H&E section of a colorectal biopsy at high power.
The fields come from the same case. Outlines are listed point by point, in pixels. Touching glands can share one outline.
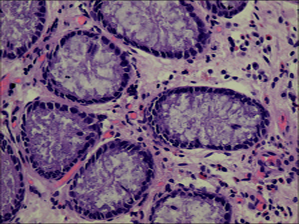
Crypts in the picture above:
(42, 0) (0, 0) (1, 56) (13, 58) (22, 55) (38, 37) (44, 21)
(0, 134) (1, 223) (14, 217) (20, 206) (23, 190) (20, 187) (21, 174) (19, 172) (19, 160) (12, 154) (10, 147)
(37, 101) (23, 116) (26, 159) (46, 178) (58, 179) (94, 141) (92, 134) (100, 133) (105, 116) (88, 116) (73, 107)
(62, 38) (41, 80) (59, 96) (86, 103) (104, 102) (117, 96) (128, 79) (127, 53) (120, 53) (105, 37) (79, 30)
(148, 150) (141, 151) (139, 144) (119, 139) (108, 147) (102, 145) (75, 175) (70, 188) (75, 209) (91, 218) (126, 212) (147, 187) (152, 165)
(93, 2) (95, 12) (109, 31) (126, 44) (157, 56) (186, 58) (200, 51) (200, 44) (208, 36) (202, 21) (183, 0)
(150, 102) (148, 118) (153, 135) (182, 148) (246, 148) (253, 141) (263, 143) (267, 135) (268, 112) (230, 89) (183, 86) (162, 92)
(149, 218) (151, 223) (228, 223) (230, 207) (214, 193) (178, 189) (158, 200)
(207, 0) (208, 9) (226, 17) (233, 16) (244, 7) (244, 0)
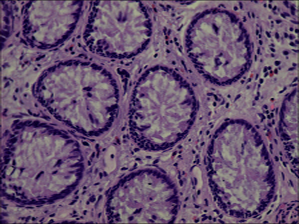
Crypts in the picture above:
(9, 0) (0, 0) (0, 49) (8, 36) (13, 18)
(15, 120) (11, 126) (15, 134) (0, 154) (0, 196) (19, 203) (45, 204) (69, 193) (83, 170) (77, 142) (65, 131) (44, 123)
(29, 0) (23, 11) (23, 35) (32, 46) (55, 46) (71, 33) (80, 14) (82, 0)
(45, 70) (33, 85) (33, 95) (57, 119) (84, 135) (97, 135) (108, 128) (116, 112) (117, 89) (107, 71) (76, 60)
(96, 0) (84, 33) (90, 49) (118, 58) (130, 57) (142, 50) (148, 42) (150, 23) (140, 1)
(174, 184) (167, 175) (154, 169) (142, 169) (124, 177) (108, 196) (107, 223) (172, 223) (177, 203)
(161, 66) (152, 67) (141, 76) (130, 104) (132, 137) (140, 147) (149, 150) (164, 149) (183, 138) (196, 108) (188, 84) (175, 72)
(214, 8) (193, 20) (187, 30) (186, 45) (199, 72) (211, 82) (226, 84) (248, 69) (250, 44) (237, 19)
(229, 120) (216, 130) (209, 146) (208, 177) (214, 200) (222, 209) (247, 217) (266, 205) (273, 191) (274, 175) (253, 127) (244, 120)
(295, 90) (287, 94) (283, 101) (279, 132) (298, 176) (298, 91)
The tissue shows benign colorectal glands without dysplasia.